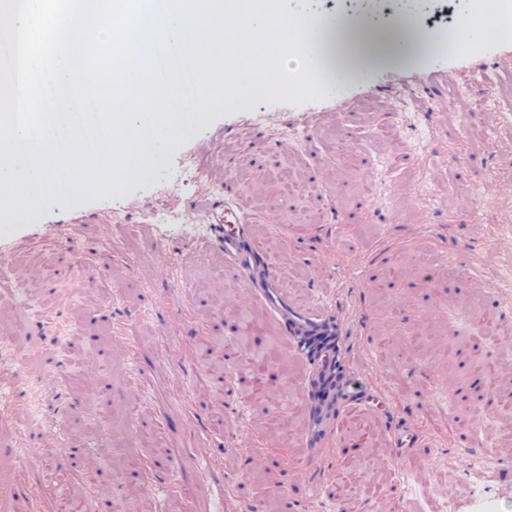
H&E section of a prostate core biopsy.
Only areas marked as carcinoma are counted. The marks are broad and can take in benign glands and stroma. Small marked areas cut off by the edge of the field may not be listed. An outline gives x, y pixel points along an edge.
No carcinoma. Benign prostate.